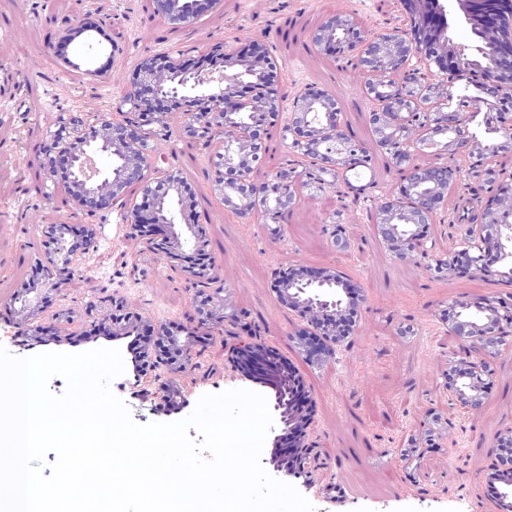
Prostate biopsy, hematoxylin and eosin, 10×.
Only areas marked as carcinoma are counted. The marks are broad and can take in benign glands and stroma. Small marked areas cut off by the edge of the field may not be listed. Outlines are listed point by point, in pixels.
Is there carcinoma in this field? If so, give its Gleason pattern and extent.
Yes: prostatic adenocarcinoma, Gleason pattern 4.
Pattern 4 in about 20% of the tissue.
Pattern 4:
329,5 296,41 300,78 276,135 277,159 254,199 260,254 288,257 306,203 336,262 353,262 349,229 362,221 390,262 434,266 445,250 472,243 482,206 511,162 511,91 431,77 402,37